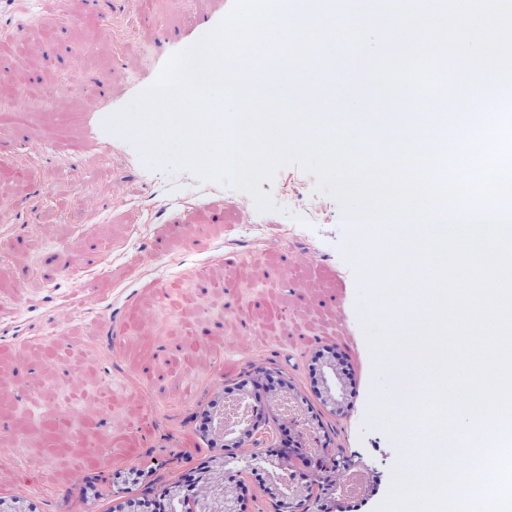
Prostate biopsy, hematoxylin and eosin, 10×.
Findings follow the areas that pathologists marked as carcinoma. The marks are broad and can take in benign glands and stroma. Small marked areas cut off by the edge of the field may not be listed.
Adenocarcinoma, Gleason pattern 3 in about 20% of the tissue.